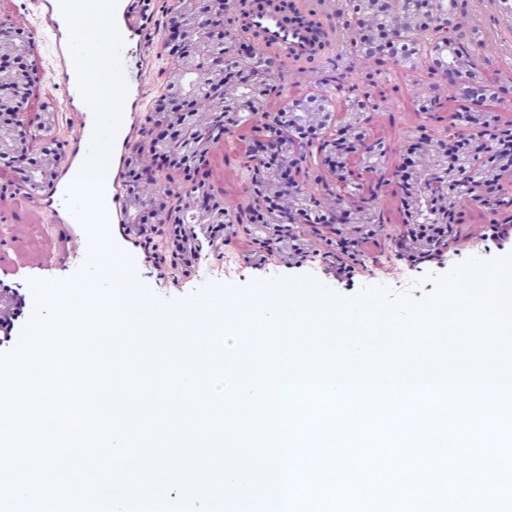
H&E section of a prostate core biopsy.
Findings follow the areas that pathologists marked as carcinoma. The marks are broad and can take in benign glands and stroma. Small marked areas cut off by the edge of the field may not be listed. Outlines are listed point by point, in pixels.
Adenocarcinoma of the prostate, Gleason pattern 4 in about 80% of the tissue.
Pattern 4:
8,0 0,0 0,216 52,205 57,200 43,205 58,192 70,166 63,144 49,139 30,116 29,94 40,60 32,30
146,40 127,147 188,173 277,268 342,289 511,247 511,0 175,0